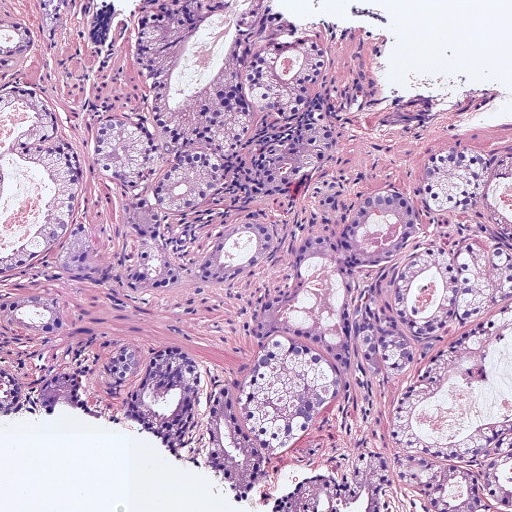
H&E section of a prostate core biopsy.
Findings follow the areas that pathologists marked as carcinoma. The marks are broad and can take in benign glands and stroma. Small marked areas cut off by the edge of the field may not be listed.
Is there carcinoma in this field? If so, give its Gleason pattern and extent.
Yes: adenocarcinoma, Gleason pattern 3.
Pattern 3 in about 10% of the tissue.